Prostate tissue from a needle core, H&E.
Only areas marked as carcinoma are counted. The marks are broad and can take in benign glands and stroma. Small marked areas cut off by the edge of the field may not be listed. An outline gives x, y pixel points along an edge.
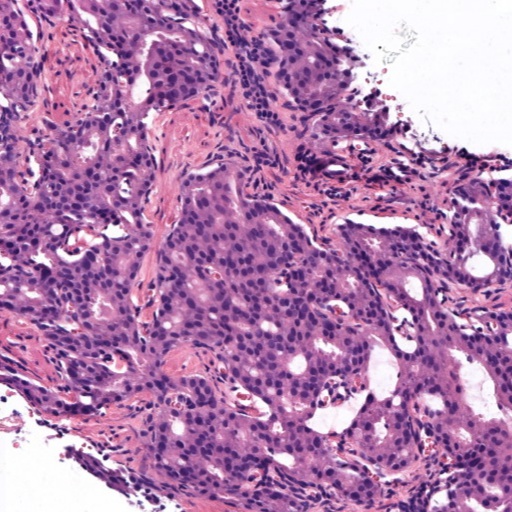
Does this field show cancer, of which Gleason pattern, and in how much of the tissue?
Yes: adenocarcinoma of the prostate, Gleason pattern 4.
Pattern 4 in about 50% of the tissue.
There is a cribriform component.
Pattern 4:
42,145 32,187 0,208 0,311 45,333 53,389 90,401 145,393 138,445 156,485 194,504 384,501 381,484 423,449 420,377 439,291 426,242 354,221 327,261 294,215 246,200 219,167 183,174 157,238 143,217 155,161 131,108 104,109; excluding 156,237 157,241 154,248 154,265 156,272 155,285 157,300 154,315 155,322 152,327 151,334 144,340 141,340 137,330 136,318 131,307 131,301 135,291 134,290 136,288 138,276 142,270 148,249